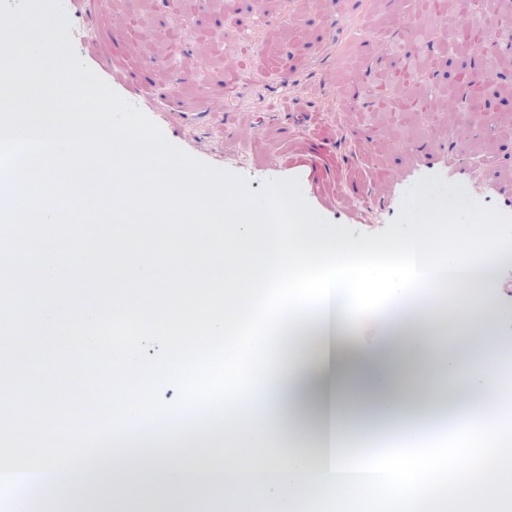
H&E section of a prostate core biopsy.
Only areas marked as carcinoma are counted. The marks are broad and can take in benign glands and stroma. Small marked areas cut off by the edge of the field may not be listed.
Benign prostatic tissue; no carcinoma.